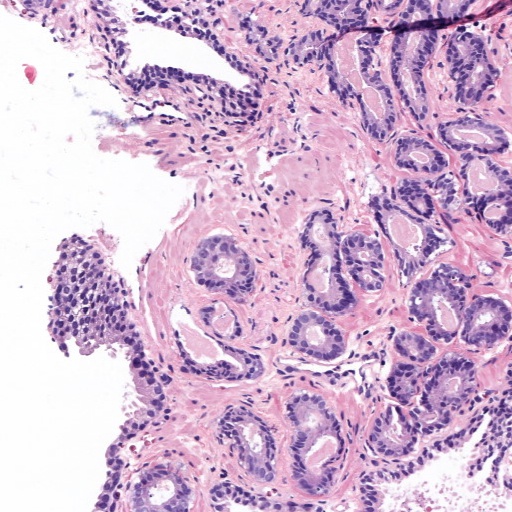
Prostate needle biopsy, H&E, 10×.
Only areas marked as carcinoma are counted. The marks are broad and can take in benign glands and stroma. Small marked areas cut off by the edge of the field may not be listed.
Prostatic adenocarcinoma, Gleason pattern 3 in about 30% of the tissue.